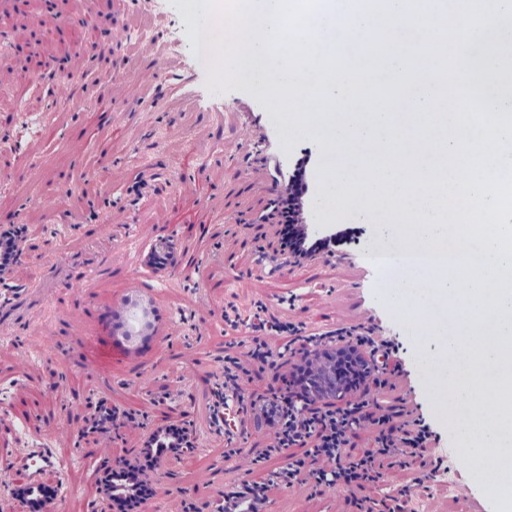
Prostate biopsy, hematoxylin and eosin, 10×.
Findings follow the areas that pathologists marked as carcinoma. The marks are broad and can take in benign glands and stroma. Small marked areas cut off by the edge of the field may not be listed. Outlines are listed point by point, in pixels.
Benign prostatic tissue; no carcinoma.